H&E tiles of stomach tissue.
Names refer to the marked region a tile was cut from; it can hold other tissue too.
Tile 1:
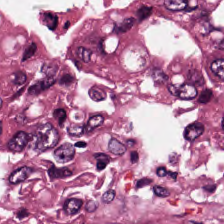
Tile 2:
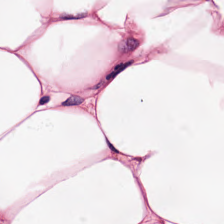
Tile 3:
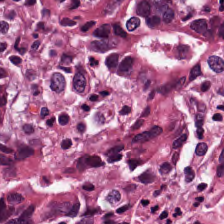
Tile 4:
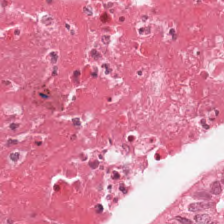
Tile 1: tumor epithelium.
Tile 2: adipose tissue.
Tile 3: tumor epithelium.
Tile 4: debris.